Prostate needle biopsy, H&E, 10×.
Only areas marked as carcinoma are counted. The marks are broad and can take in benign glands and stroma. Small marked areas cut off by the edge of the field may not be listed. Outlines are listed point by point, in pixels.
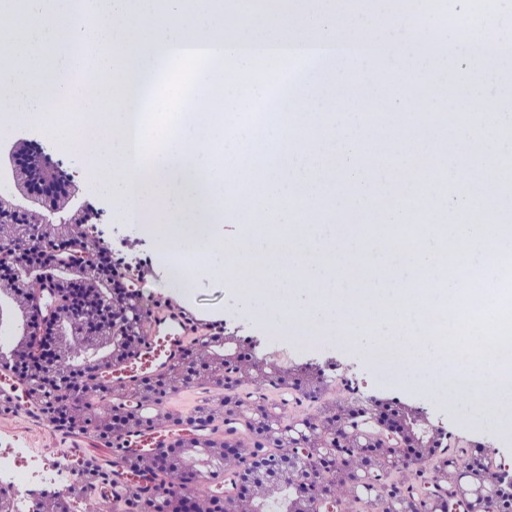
Adenocarcinoma of the prostate, Gleason pattern 4 in nearly all of the tissue.
No cribriform glands.
Pattern 4:
5,152 0,461 28,482 0,475 0,511 511,511 507,457 221,333